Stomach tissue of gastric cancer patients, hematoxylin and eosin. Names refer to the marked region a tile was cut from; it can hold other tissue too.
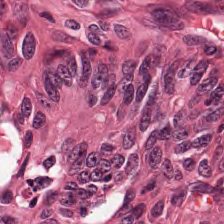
Tissue type: tumor epithelium.
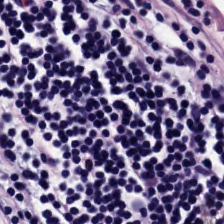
Tissue type: lymphocyte aggregate.
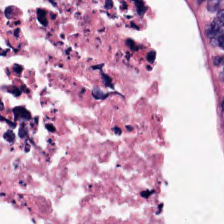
Tissue type: debris.
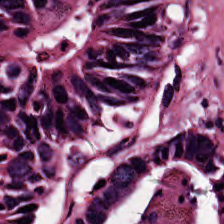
Tissue type: tumor epithelium.